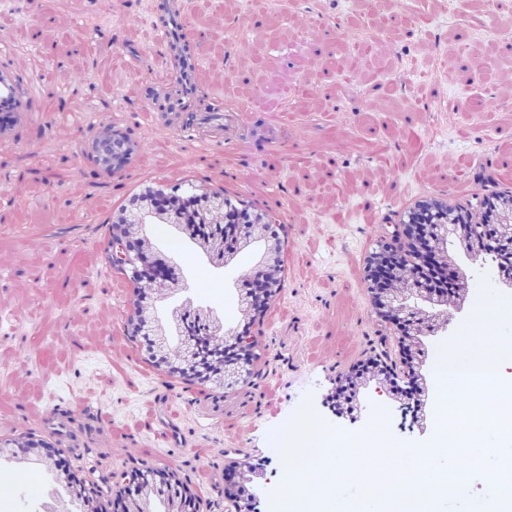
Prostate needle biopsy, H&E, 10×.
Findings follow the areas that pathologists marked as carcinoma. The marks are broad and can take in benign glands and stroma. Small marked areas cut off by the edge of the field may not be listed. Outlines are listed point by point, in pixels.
No carcinoma. Benign prostate.